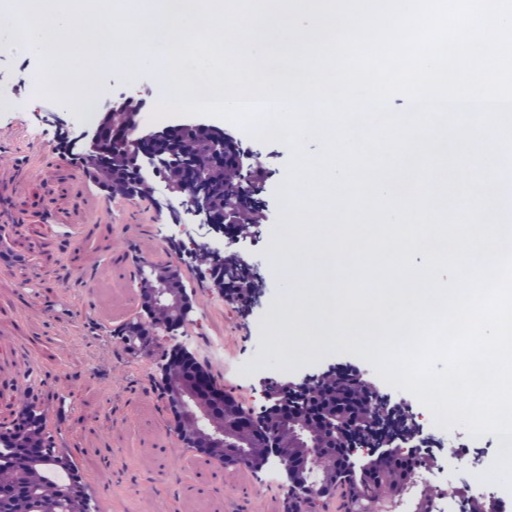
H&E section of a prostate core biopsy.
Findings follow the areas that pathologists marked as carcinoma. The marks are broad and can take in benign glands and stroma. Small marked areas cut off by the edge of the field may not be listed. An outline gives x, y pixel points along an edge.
Diagnosis: adenocarcinoma
Gleason pattern 4: about 30% of the tissue
There is a cribriform component.
Pattern 4:
(0, 442) (0, 511) (110, 511) (95, 479) (74, 458)
(127, 254) (146, 319) (155, 405) (176, 431) (273, 495) (276, 511) (322, 511) (328, 498) (334, 511) (479, 511) (462, 480) (448, 477) (442, 461) (345, 375) (304, 380) (250, 402) (225, 396) (194, 353) (199, 305) (178, 245) (167, 266)